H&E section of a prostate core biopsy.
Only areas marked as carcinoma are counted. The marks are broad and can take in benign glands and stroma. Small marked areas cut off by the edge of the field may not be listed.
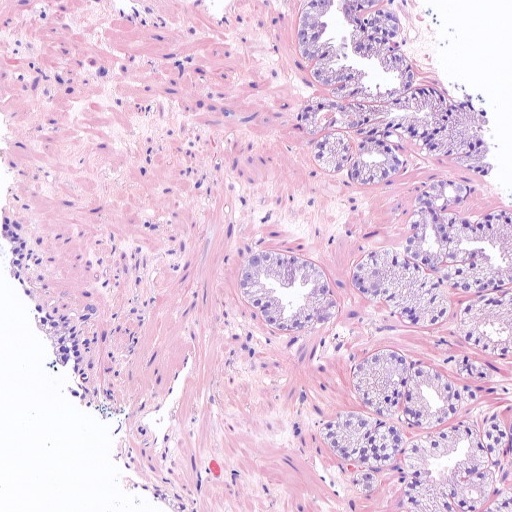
Prostatic adenocarcinoma, Gleason pattern 3 in about 50% of the tissue.